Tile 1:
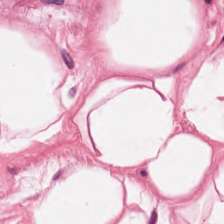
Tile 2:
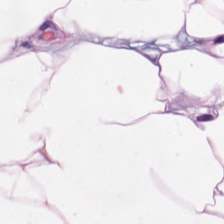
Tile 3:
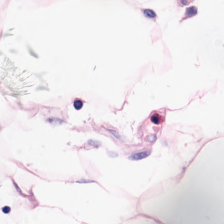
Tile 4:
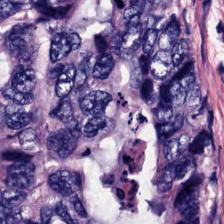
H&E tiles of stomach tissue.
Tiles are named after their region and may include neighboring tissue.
Tile 1: adipose tissue.
Tile 2: adipose tissue.
Tile 3: adipose tissue.
Tile 4: tumor epithelium.